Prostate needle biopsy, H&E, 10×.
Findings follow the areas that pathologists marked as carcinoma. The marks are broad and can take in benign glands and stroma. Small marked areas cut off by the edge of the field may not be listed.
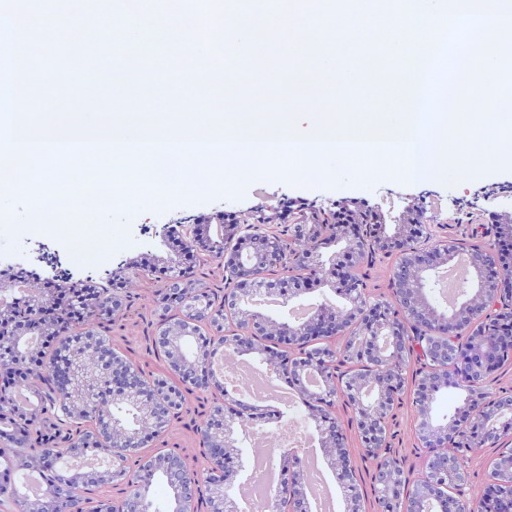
Adenocarcinoma, Gleason pattern 3 in nearly all of the tissue.